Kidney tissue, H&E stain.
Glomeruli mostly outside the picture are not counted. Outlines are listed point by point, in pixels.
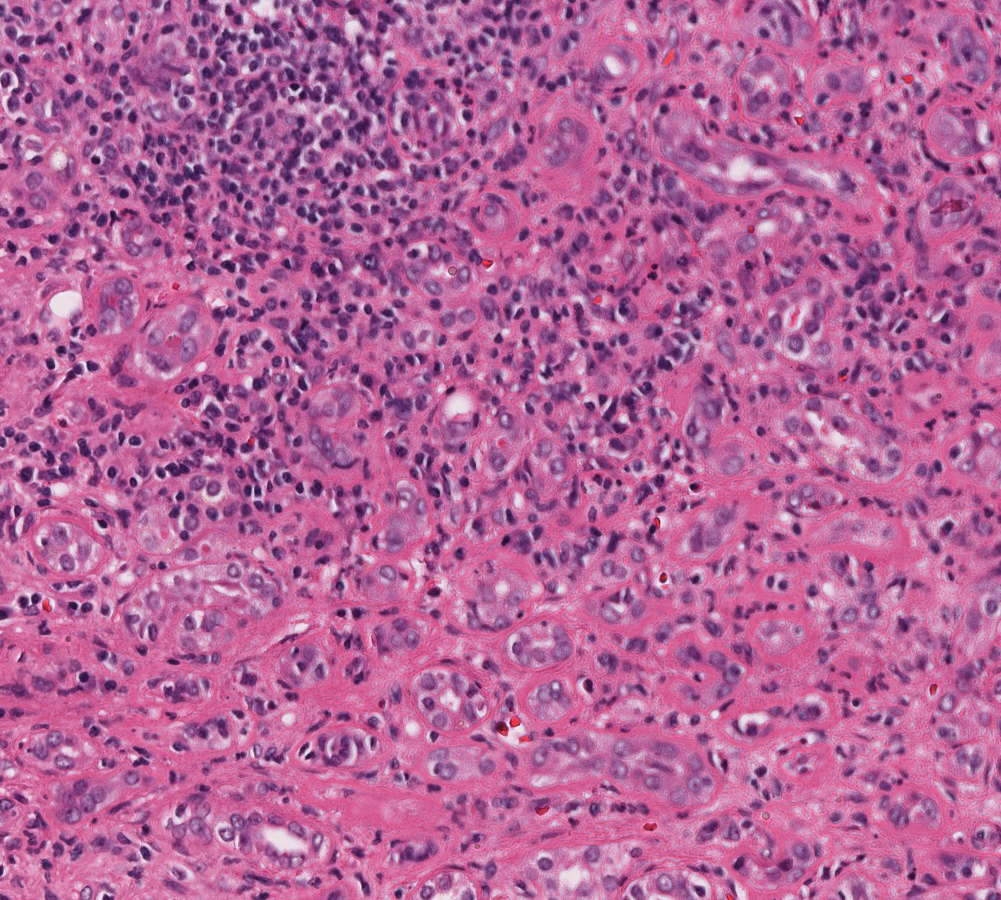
This field holds no glomerulus.